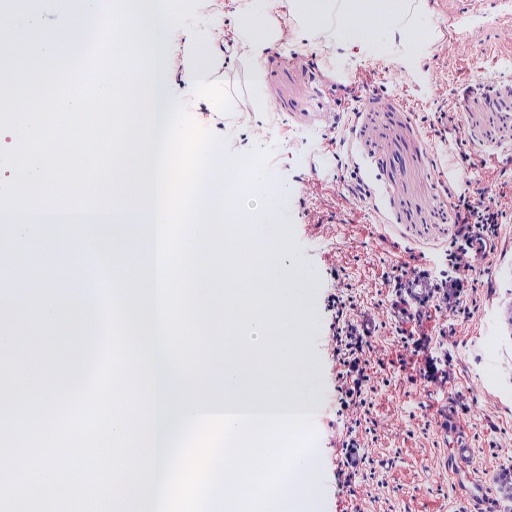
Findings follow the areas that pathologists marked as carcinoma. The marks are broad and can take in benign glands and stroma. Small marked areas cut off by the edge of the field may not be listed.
Prostate needle biopsy, H&E, 10×.
Prostatic adenocarcinoma, Gleason pattern 3 in about 10% of the tissue.